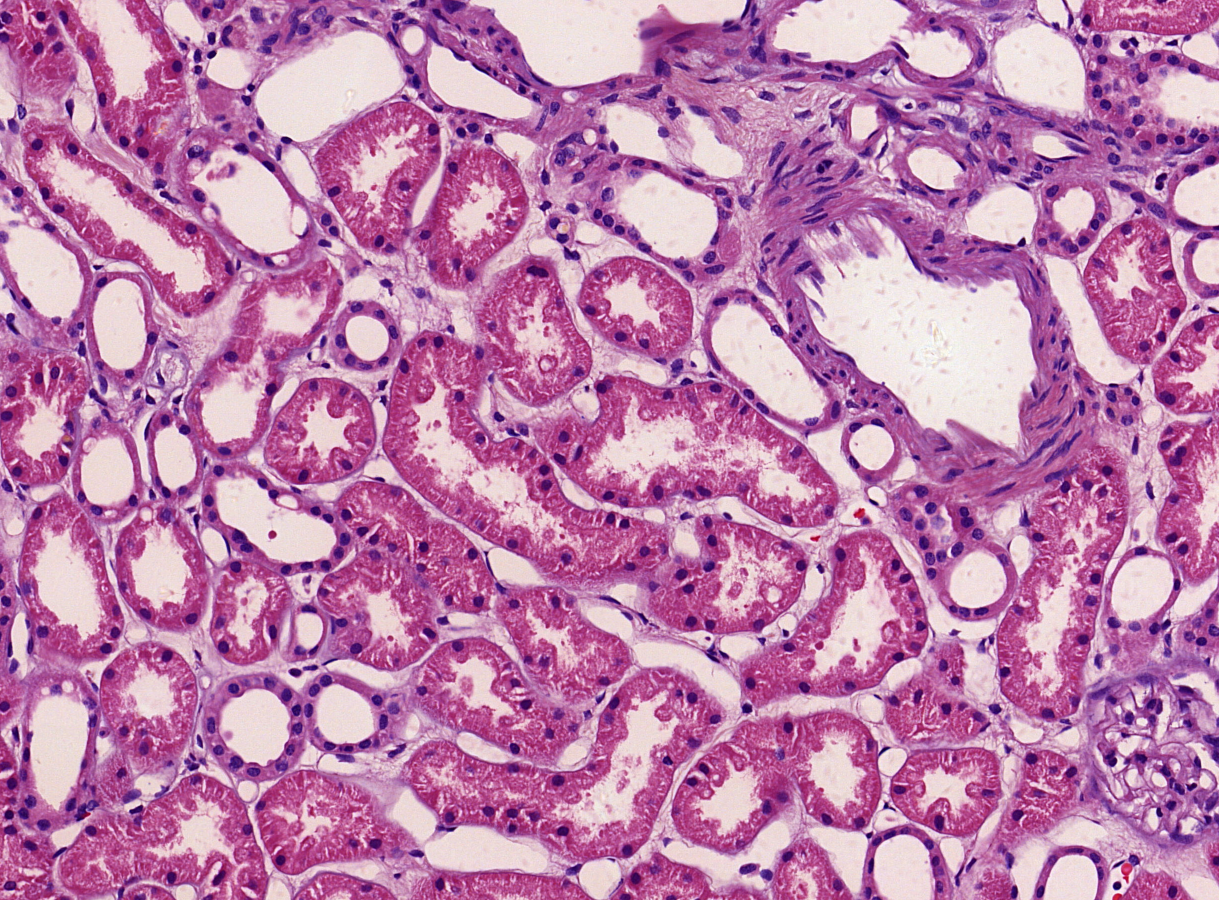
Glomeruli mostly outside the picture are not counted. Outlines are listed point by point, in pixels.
Renal histology.
No whole glomerulus in this field.